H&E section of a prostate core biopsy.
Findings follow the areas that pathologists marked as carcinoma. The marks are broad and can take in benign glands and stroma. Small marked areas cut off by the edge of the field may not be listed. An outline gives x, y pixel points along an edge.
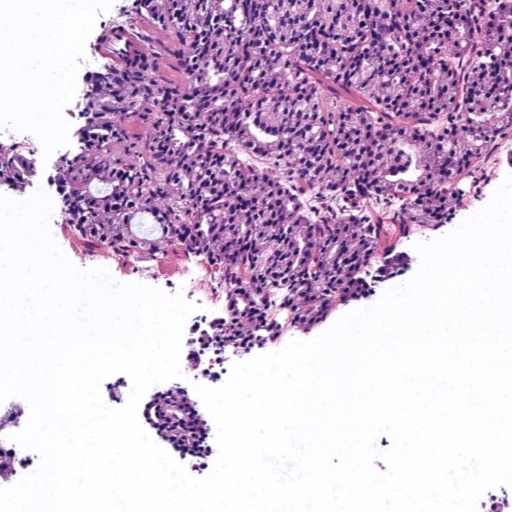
Adenocarcinoma of the prostate, Gleason pattern 4 in about 85% of the tissue.
No cribriform glands.
Pattern 4:
(57, 207) (101, 260) (197, 256) (243, 330) (297, 332) (509, 158) (511, 0) (140, 0) (147, 65) (85, 73)